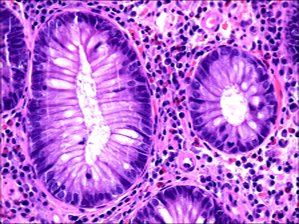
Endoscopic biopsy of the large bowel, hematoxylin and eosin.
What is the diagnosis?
Low-grade intraepithelial neoplasia.